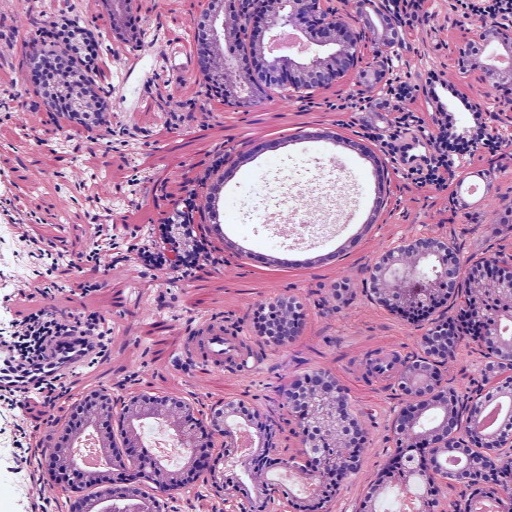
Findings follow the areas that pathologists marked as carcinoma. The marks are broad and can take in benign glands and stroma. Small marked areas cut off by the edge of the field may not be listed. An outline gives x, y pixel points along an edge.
Prostate needle biopsy, H&E, 10×.
Diagnosis: prostatic adenocarcinoma
Gleason pattern 3: about 15% of the tissue
Gleason pattern 4: under 5% of the tissue
Pattern 3:
(374, 407) (340, 360) (314, 349) (232, 384) (100, 378) (44, 422) (38, 477) (52, 511) (166, 511) (189, 487) (263, 511) (303, 510) (363, 475) (379, 439)
Pattern 4:
(425, 443) (421, 461) (438, 475) (462, 483) (499, 484) (511, 502) (511, 441) (502, 448) (488, 449) (457, 434) (444, 434)